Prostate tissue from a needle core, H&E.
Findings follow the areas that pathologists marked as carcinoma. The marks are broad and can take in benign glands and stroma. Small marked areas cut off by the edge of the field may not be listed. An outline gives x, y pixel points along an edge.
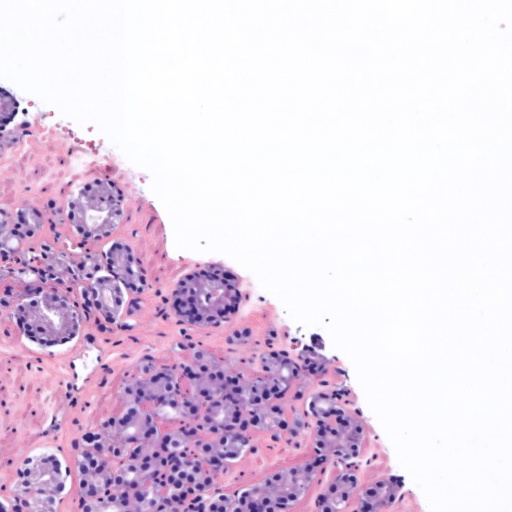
Adenocarcinoma, Gleason pattern 4 in about 65% of the tissue.
No cribriform glands.
Pattern 4:
410,495 378,470 358,396 286,327 256,367 187,354 155,364 91,431 78,468 44,443 0,488 0,511 402,511
109,164 0,223 0,332 91,349 138,325 155,273 138,242 136,199